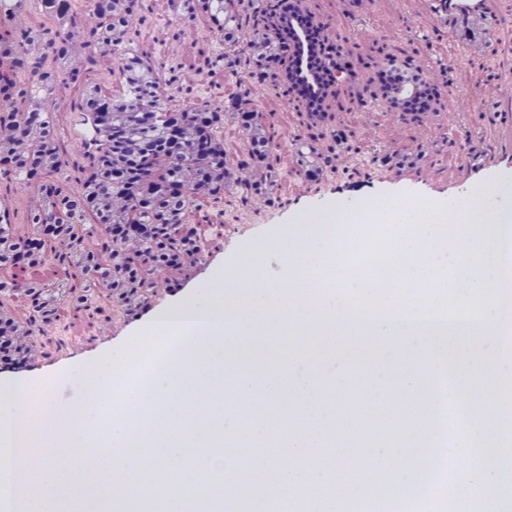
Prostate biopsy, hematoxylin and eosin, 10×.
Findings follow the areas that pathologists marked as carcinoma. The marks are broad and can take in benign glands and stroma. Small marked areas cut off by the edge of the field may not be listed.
Adenocarcinoma, Gleason pattern 5 in about 50% and pattern 4 in about 40% of the tissue.